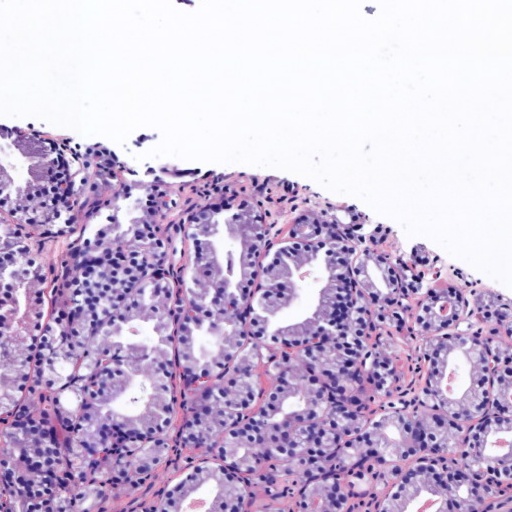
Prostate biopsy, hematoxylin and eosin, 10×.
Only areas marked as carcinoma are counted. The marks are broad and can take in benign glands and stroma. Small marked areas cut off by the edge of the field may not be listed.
Prostatic adenocarcinoma, Gleason pattern 4 in nearly all of the tissue.
No cribriform glands.